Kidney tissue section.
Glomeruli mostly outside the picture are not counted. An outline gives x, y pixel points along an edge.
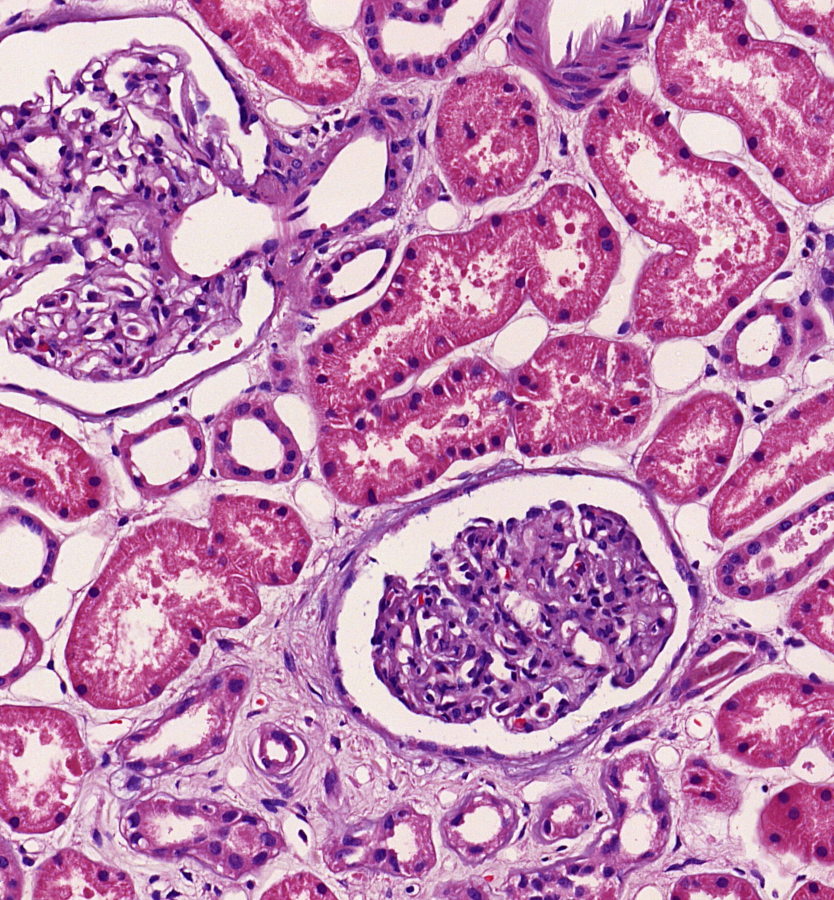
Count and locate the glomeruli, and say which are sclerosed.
2 glomeruli, none sclerosed.
Normal:
- (161, 0) (0, 20) (5, 421) (103, 437) (195, 408) (267, 347) (309, 263) (297, 165) (231, 59) (cut by the edge)
- (708, 546) (639, 479) (550, 456) (453, 484) (371, 533) (321, 615) (339, 712) (413, 774) (510, 785) (598, 755) (698, 656)